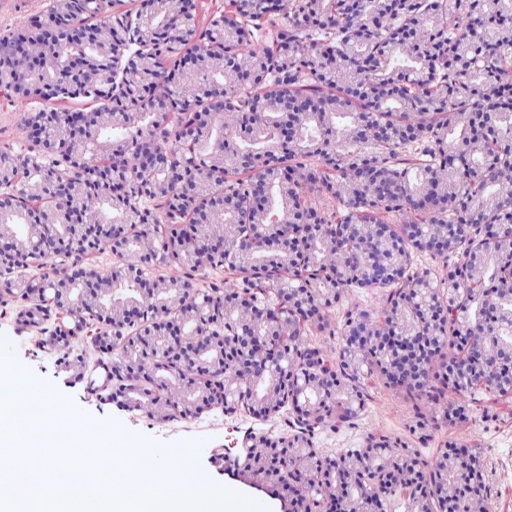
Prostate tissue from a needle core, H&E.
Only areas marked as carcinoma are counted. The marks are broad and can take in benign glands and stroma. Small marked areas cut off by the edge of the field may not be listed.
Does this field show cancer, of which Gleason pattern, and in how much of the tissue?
Yes: prostatic adenocarcinoma, Gleason pattern 4.
Pattern 4 in nearly all of the tissue.